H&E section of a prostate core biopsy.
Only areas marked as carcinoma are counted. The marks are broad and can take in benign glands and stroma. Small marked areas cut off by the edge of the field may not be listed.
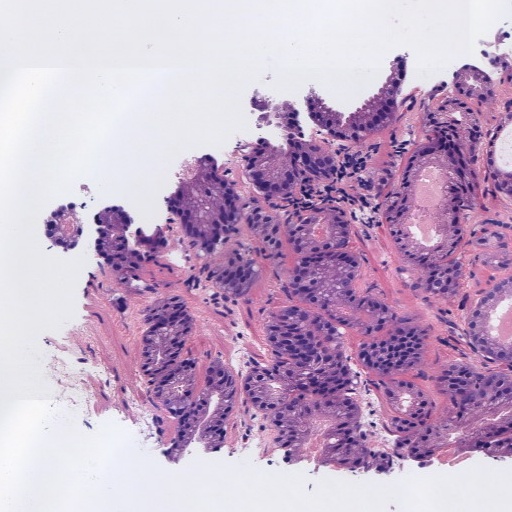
Adenocarcinoma of the prostate, Gleason pattern 3 in about 80% of the tissue.